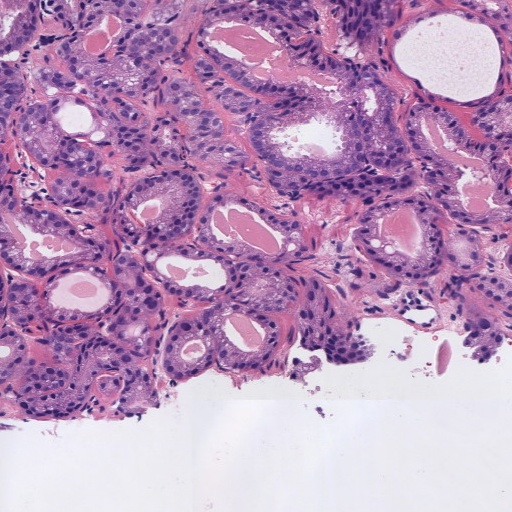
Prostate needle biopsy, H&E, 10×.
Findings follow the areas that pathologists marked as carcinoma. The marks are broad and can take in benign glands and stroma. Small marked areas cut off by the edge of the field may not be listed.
Diagnosis: prostatic adenocarcinoma
Gleason pattern 3: nearly all of the tissue